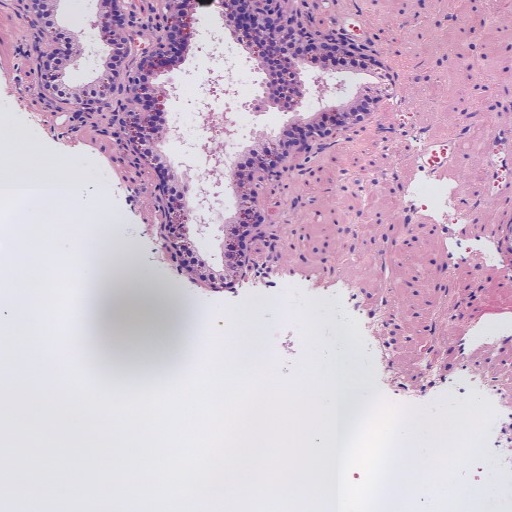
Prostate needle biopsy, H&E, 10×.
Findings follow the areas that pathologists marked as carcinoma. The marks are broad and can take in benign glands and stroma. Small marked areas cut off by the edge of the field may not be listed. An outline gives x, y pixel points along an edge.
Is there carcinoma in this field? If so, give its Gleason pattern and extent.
Benign prostatic tissue; no carcinoma.